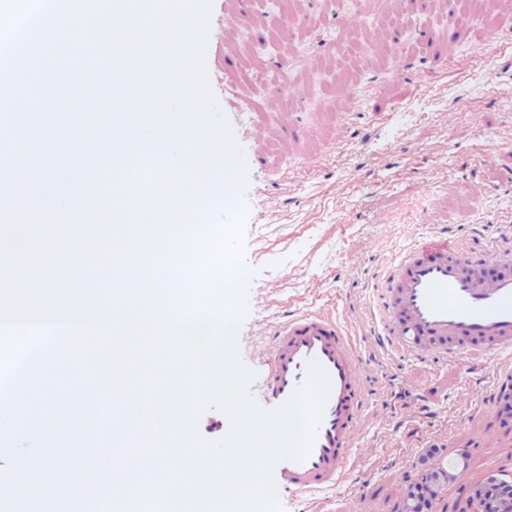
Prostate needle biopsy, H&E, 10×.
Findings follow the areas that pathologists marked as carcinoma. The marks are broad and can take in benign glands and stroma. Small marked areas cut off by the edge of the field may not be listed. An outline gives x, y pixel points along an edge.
Diagnosis: adenocarcinoma
Gleason pattern 4: about 5% of the tissue
Pattern 4:
405,460 398,488 399,511 511,511 511,484 500,474 465,474 478,454 477,441 435,440 419,446